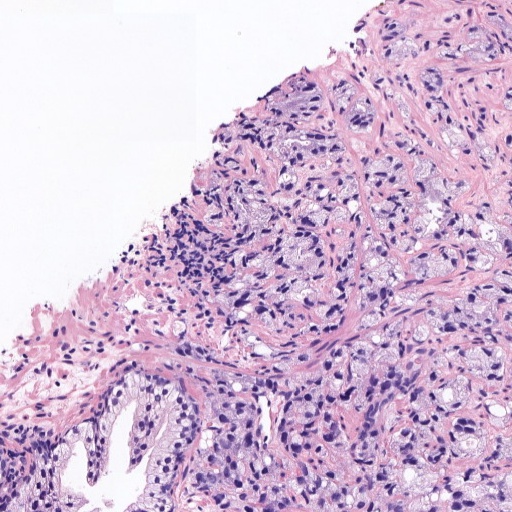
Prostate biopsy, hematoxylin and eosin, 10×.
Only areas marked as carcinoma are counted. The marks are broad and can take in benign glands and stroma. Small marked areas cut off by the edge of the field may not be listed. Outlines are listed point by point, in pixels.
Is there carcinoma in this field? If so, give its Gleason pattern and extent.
Yes: adenocarcinoma of the prostate, Gleason patterns 5 and 4.
Pattern 5 in about 35% and pattern 4 in about 5% of the tissue.
Pattern 5:
(191, 374) (208, 404) (210, 444) (203, 461) (183, 478) (189, 493) (214, 511) (381, 511) (379, 499) (362, 492) (358, 466) (348, 455) (348, 416) (323, 391) (296, 376) (254, 376) (254, 388) (275, 404) (277, 432) (268, 452) (259, 446) (251, 387) (242, 374) (215, 366)
(298, 74) (263, 96) (258, 117) (223, 122) (219, 147) (228, 162) (195, 178) (190, 217) (241, 247) (234, 276) (204, 295) (211, 314) (268, 337) (322, 341) (352, 313) (359, 331) (428, 304) (443, 286) (415, 279) (406, 255) (416, 243) (408, 163) (392, 151) (366, 162) (334, 142) (319, 87)
(511, 472) (501, 472) (471, 485) (459, 485) (448, 500) (447, 511) (473, 511) (475, 507) (480, 511) (511, 511)
Pattern 4:
(511, 393) (489, 394) (480, 379) (460, 370) (417, 379) (408, 391) (408, 420) (386, 435) (398, 492) (408, 501) (429, 497) (456, 464) (480, 460) (495, 432) (505, 437) (511, 431)